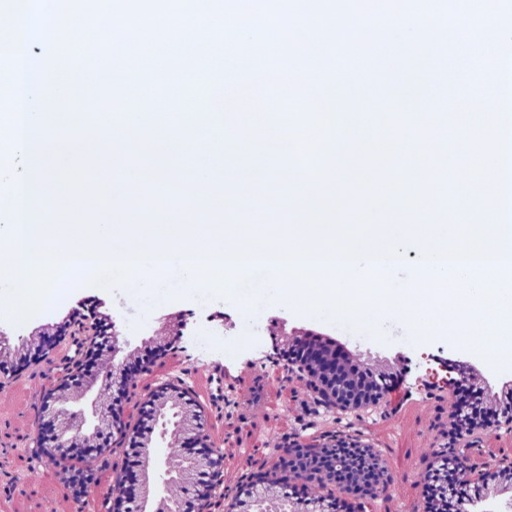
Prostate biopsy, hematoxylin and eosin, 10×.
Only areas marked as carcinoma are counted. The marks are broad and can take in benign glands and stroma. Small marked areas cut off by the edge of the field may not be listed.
No carcinoma. Benign prostate.